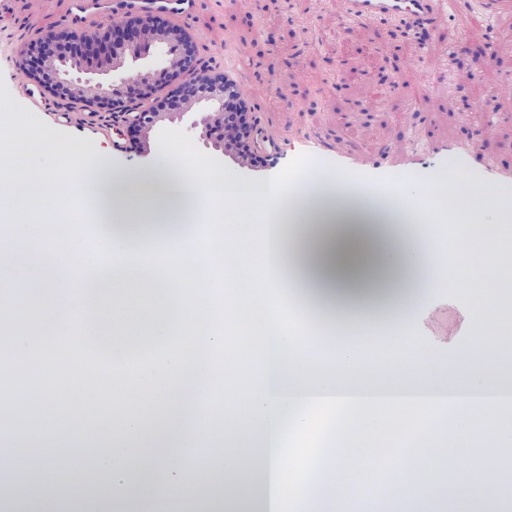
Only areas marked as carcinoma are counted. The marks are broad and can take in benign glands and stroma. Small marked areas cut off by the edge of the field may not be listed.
Prostate tissue from a needle core, H&E.
Benign prostatic tissue; no carcinoma.